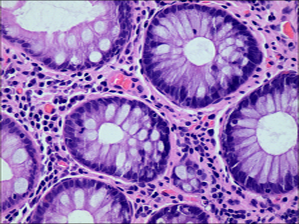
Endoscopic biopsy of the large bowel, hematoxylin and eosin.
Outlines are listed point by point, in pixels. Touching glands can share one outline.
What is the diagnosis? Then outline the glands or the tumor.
Bland colorectal crypts without dysplasia.
Glands:
0,2 0,32 47,68 77,70 102,63 125,41 129,28 125,0
0,113 0,214 3,215 33,191 35,144 31,134 19,122
29,222 129,223 130,211 118,189 78,177 60,182 42,195
71,107 62,138 80,164 132,181 149,181 164,172 168,129 146,105 112,97
172,4 144,33 146,75 179,105 203,107 244,82 261,55 244,25 224,11
203,211 199,208 179,204 159,209 150,218 148,223 207,223
293,70 280,72 245,95 223,132 223,161 241,185 255,192 298,187 298,75